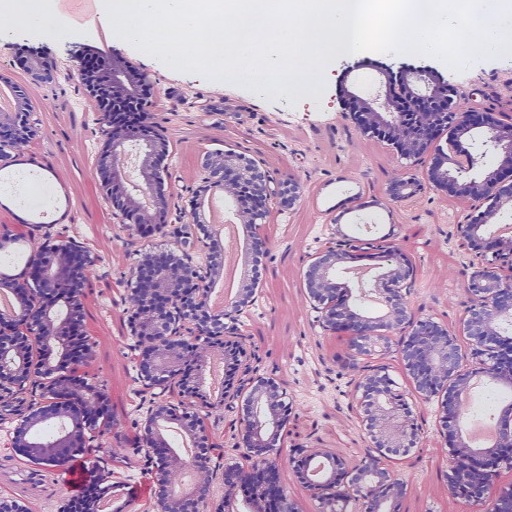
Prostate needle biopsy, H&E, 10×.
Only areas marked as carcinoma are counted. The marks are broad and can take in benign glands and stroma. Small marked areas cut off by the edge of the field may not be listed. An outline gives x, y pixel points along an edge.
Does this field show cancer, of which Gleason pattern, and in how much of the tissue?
Yes: adenocarcinoma of the prostate, Gleason pattern 3.
Pattern 3 in about 90% of the tissue.
Pattern 3:
0,85 0,173 61,195 0,198 0,254 23,249 0,267 0,511 511,511 508,129 370,107 325,158